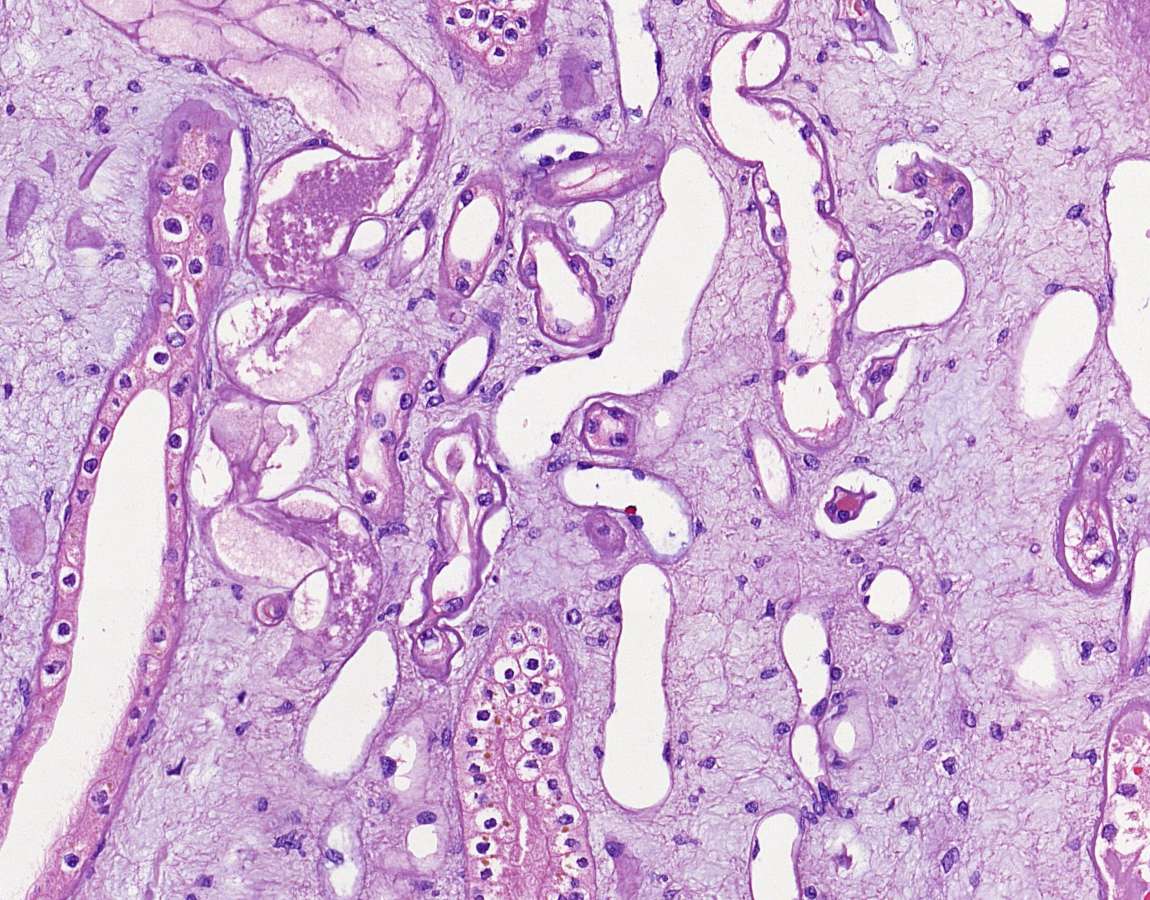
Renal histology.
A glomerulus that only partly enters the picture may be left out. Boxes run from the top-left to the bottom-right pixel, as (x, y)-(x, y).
This field holds no glomerulus.